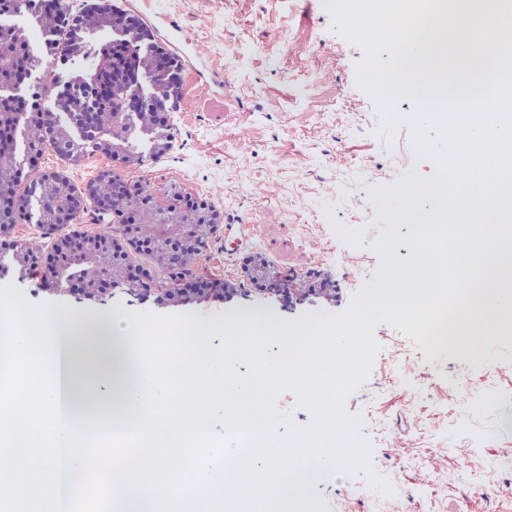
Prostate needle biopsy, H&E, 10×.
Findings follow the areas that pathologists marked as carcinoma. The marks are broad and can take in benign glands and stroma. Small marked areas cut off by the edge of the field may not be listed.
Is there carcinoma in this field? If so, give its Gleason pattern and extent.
Yes: adenocarcinoma of the prostate, Gleason pattern 4.
Pattern 4 in about 55% of the tissue.
No cribriform glands.